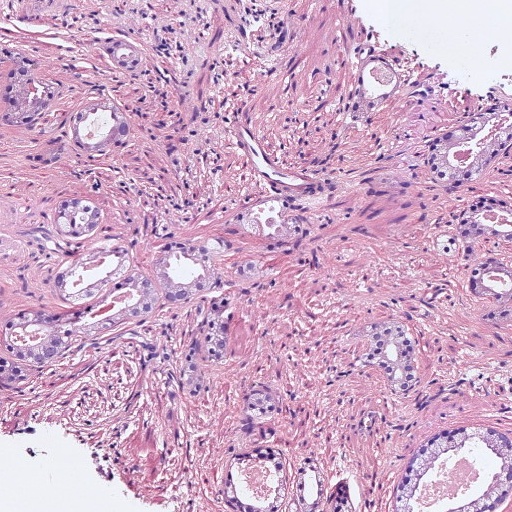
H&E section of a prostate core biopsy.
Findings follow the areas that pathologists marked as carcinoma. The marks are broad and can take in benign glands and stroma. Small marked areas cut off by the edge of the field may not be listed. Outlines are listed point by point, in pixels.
Adenocarcinoma, Gleason pattern 3 in about 10% of the tissue.
Pattern 3:
511,429 479,416 407,435 384,471 380,511 511,511
493,101 462,113 425,140 410,172 416,186 437,196 469,194 455,214 465,242 476,252 464,293 480,306 511,311 511,104